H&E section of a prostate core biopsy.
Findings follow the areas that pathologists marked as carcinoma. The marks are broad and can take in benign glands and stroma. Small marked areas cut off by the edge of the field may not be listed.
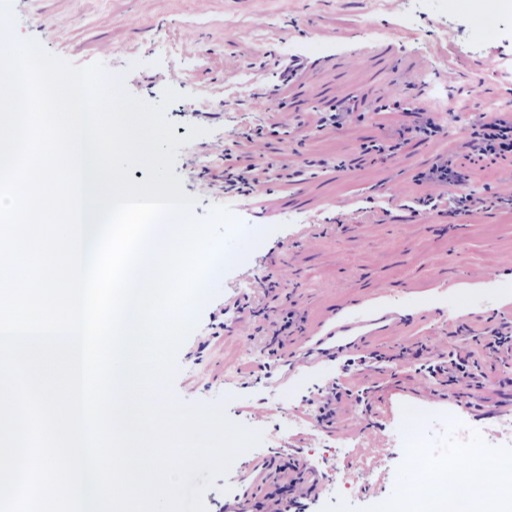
Adenocarcinoma of the prostate, Gleason pattern 5 in under 5% of the tissue.